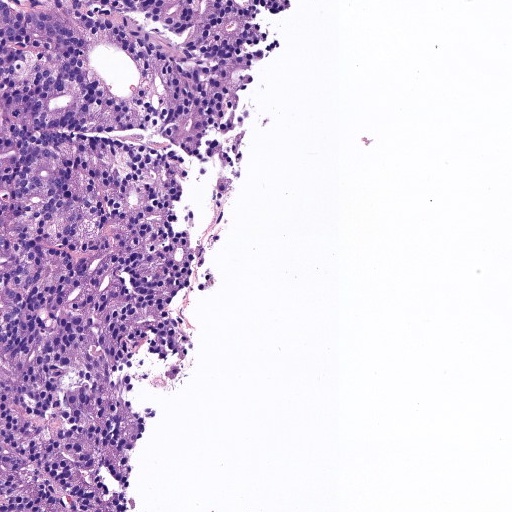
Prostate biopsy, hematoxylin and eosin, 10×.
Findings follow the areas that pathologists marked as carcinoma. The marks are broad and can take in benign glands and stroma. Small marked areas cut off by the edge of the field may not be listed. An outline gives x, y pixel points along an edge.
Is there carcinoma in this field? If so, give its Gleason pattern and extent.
Yes: adenocarcinoma, Gleason pattern 4.
Pattern 4 in about 85% of the tissue.
There is a cribriform component.
Pattern 4:
254,0 0,0 0,511 122,509 121,369 175,275 177,166 238,75